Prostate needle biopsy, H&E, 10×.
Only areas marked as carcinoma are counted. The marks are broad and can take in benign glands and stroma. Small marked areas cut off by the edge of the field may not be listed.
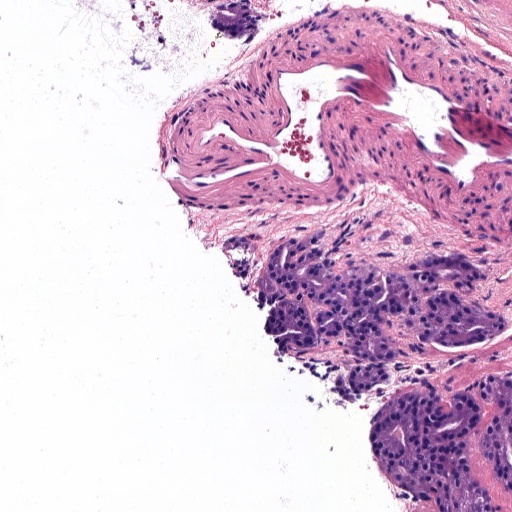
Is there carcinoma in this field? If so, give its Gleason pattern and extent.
Yes: adenocarcinoma, Gleason pattern 4.
Pattern 4 in about 20% of the tissue.